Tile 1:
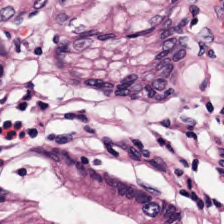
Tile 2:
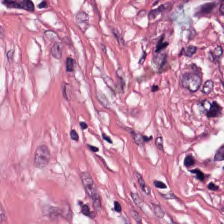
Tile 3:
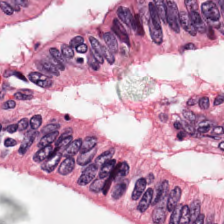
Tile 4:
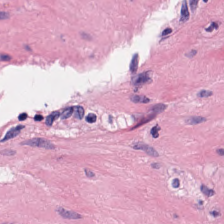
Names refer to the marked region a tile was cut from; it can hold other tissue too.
Gastric cancer specimens, H&E, small tiles scanned at 20×.
Tile 1: normal mucosa.
Tile 2: stroma.
Tile 3: tumor epithelium.
Tile 4: muscle.